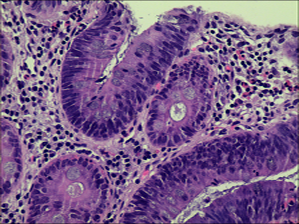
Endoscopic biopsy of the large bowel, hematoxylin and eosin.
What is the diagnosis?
Low-grade intraepithelial neoplasia.